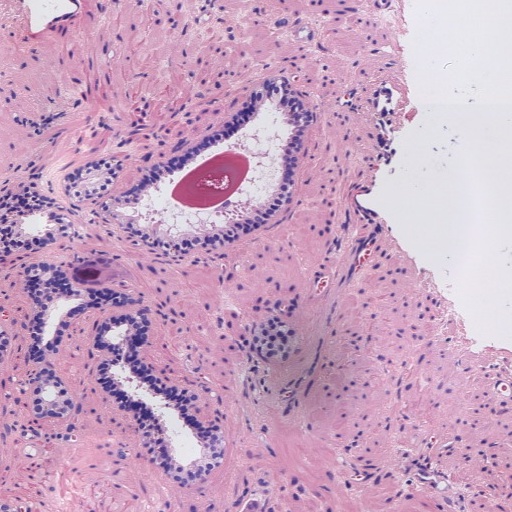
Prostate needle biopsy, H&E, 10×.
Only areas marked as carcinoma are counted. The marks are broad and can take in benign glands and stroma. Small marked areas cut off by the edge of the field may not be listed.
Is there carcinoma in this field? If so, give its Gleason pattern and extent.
Benign prostatic tissue; no carcinoma.